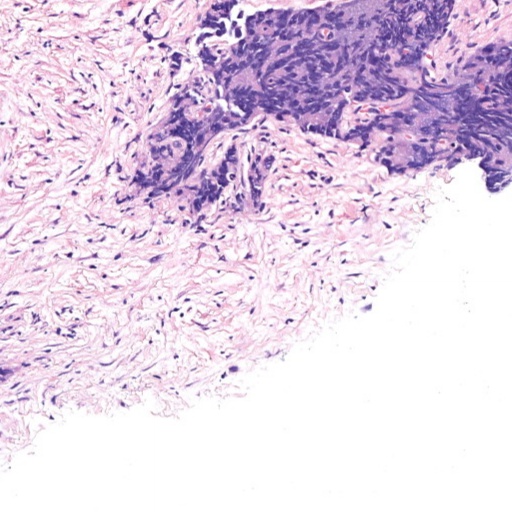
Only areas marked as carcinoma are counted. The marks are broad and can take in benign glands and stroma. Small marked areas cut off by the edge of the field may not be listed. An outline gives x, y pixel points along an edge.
Prostate tissue from a needle core, H&E.
Diagnosis: adenocarcinoma of the prostate
Gleason pattern 5: about 35% of the tissue
Pattern 5:
128,177 132,189 146,194 146,205 171,199 194,228 203,225 226,187 242,191 253,215 262,218 275,170 272,156 247,164 246,192 236,139 214,160 202,188 195,174 205,146 265,114 369,151 385,175 432,160 477,160 497,196 511,182 511,40 486,46 445,84 431,79 426,57 445,32 453,0 355,0 315,11 267,7 236,30 230,16 240,0 218,0 202,16 207,28 166,56 166,110 151,123 149,160